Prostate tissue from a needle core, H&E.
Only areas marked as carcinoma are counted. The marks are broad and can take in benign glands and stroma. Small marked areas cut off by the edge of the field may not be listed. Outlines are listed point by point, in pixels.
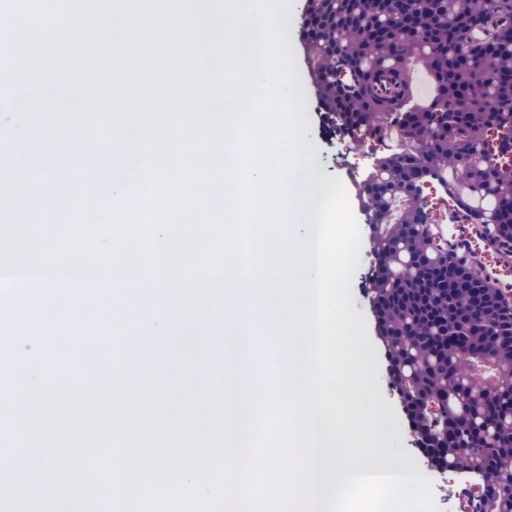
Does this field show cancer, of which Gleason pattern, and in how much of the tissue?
Yes: adenocarcinoma of the prostate, Gleason pattern 4.
Pattern 4 in nearly all of the tissue.
Cribriform glands are present.
Pattern 4:
310,0 334,159 375,228 371,314 422,449 511,511 511,0